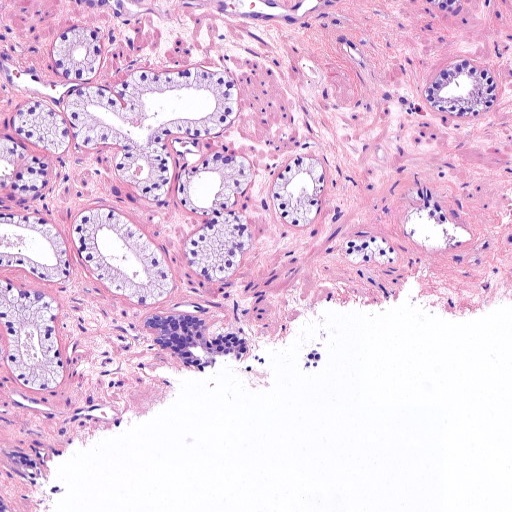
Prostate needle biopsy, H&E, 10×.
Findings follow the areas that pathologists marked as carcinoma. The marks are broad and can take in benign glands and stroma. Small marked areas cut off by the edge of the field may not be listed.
Diagnosis: adenocarcinoma of the prostate
Gleason pattern 3: about 35% of the tissue